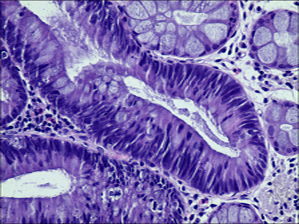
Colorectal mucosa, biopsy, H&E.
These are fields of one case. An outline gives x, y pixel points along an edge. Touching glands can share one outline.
Glands in the picture above:
0,0 0,125 26,103 18,66 75,129 203,192 258,184 270,144 298,153 297,103 273,101 262,127 234,78 148,50 217,50 238,20 235,0
0,136 0,223 180,223 174,186 141,165 39,135
209,218 209,223 261,223 254,209 245,203 222,203
259,18 250,35 250,56 261,64 275,68 298,66 298,13 274,10
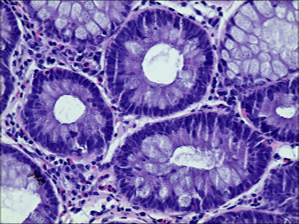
Glands in the picture above:
0,143 0,221 53,223 57,200 44,173 21,151
35,70 32,91 22,109 30,135 53,152 85,156 107,148 112,116 96,85 63,68
23,10 39,22 41,34 68,41 81,52 118,29 132,0 23,0
202,28 160,9 127,22 106,52 111,102 123,114 161,116 198,101 212,66
271,148 229,114 202,112 146,123 115,149 111,163 133,203 198,212 249,189
245,0 221,42 225,73 239,83 275,79 297,71 298,2
298,77 252,91 245,106 247,116 265,134 288,141 292,146 298,145
298,161 286,170 271,169 271,176 265,181 264,187 270,200 293,216 298,216
Impression: high-grade dysplasia (intraepithelial neoplasia).